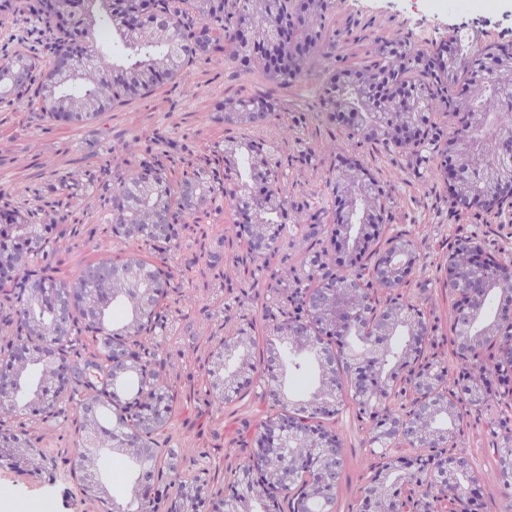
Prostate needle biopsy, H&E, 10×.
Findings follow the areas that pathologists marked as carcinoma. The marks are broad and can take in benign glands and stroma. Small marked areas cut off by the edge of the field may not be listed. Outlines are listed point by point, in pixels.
Diagnosis: adenocarcinoma of the prostate
Gleason pattern 4: nearly all of the tissue
Pattern 4:
0,0 0,122 118,139 50,222 0,186 0,468 97,511 511,511 511,45 312,0